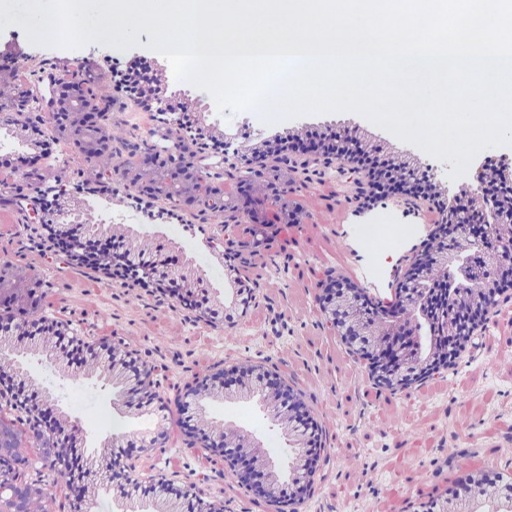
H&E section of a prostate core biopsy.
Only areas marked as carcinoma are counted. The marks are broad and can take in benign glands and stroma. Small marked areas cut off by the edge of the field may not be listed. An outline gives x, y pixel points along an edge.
Diagnosis: adenocarcinoma
Gleason pattern 4: about 15% of the tissue
No cribriform glands.
Pattern 4:
0,387 0,511 72,511 51,445 25,407
0,252 0,309 36,300 47,285 47,271 38,260 3,255
0,55 0,137 11,140 10,149 0,150 0,207 46,193 51,174 39,161 51,158 59,140 66,138 84,160 116,148 121,158 112,167 112,176 142,198 203,210 215,221 239,215 243,196 234,177 206,176 188,149 179,154 158,151 119,135 114,124 117,113 130,105 142,106 127,84 133,77 127,70 125,76 111,75 102,68 25,48